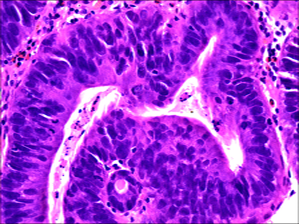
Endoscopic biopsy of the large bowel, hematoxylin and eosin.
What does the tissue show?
Adenocarcinoma.